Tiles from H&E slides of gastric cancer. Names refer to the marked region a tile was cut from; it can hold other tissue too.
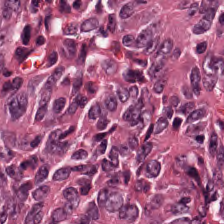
Tissue type: tumor epithelium.
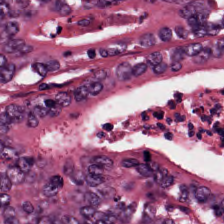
Tissue type: tumor epithelium.
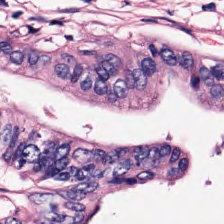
Tissue type: tumor epithelium.
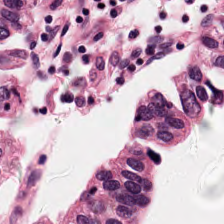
Tissue type: tumor epithelium.
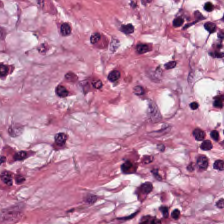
Tissue type: stroma.
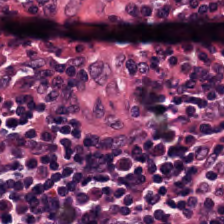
Tissue type: lymphocyte aggregate.